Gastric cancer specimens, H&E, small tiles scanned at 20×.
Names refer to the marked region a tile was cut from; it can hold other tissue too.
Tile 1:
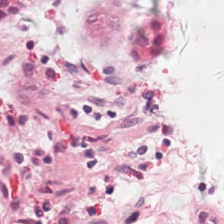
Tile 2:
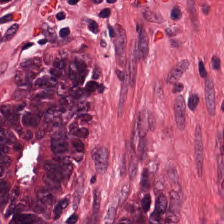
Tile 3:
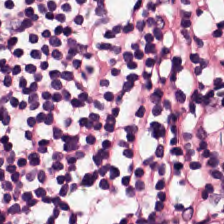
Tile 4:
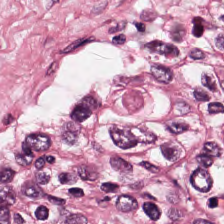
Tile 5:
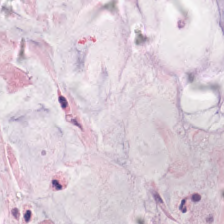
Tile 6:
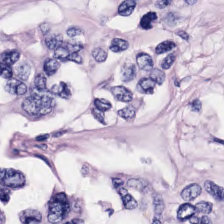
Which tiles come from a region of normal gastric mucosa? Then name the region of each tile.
None of them.
Tile 1: stroma.
Tile 2: tumor epithelium.
Tile 3: lymphocyte aggregate.
Tile 4: tumor epithelium.
Tile 5: mucin.
Tile 6: tumor epithelium.